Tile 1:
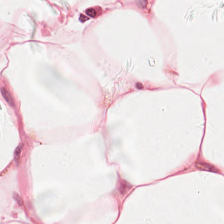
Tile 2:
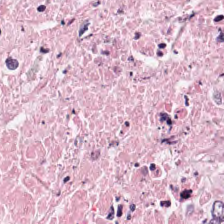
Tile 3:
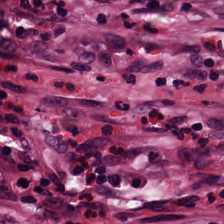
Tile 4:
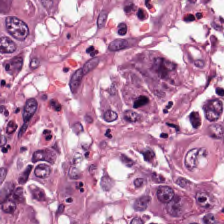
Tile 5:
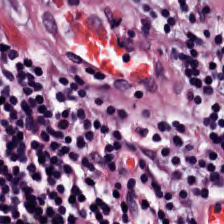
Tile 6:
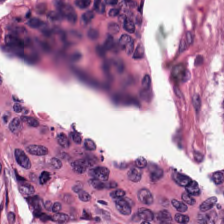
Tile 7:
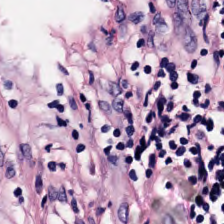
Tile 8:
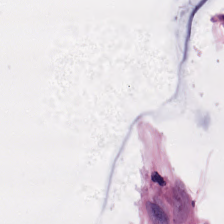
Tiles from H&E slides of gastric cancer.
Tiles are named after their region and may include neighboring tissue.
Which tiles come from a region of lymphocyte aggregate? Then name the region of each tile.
Tiles 5 and 7.
Tile 1: adipose tissue.
Tile 2: debris.
Tile 3: stroma.
Tile 4: tumor epithelium.
Tile 5: lymphocyte aggregate.
Tile 6: tumor epithelium.
Tile 7: lymphocyte aggregate.
Tile 8: mucus.